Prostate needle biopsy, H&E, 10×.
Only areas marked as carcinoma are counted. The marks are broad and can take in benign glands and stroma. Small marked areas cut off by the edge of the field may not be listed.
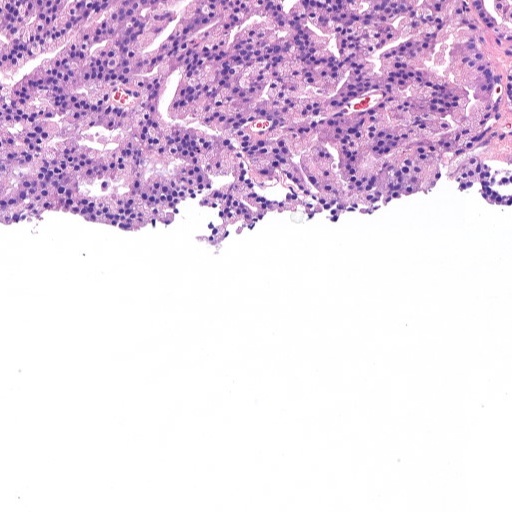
Prostatic adenocarcinoma, Gleason pattern 4 in nearly all of the tissue.